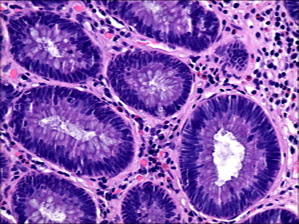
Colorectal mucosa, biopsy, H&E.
Diagnosis: low-grade dysplasia (intraepithelial neoplasia).